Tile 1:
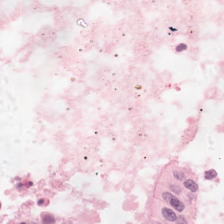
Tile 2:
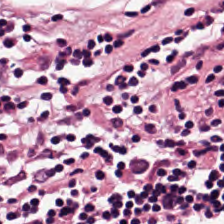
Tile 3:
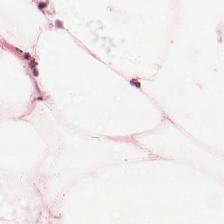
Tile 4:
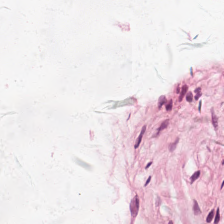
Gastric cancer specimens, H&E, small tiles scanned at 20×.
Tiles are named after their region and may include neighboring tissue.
Tile 1: mucin.
Tile 2: lymphocyte aggregate.
Tile 3: adipose tissue.
Tile 4: mucin.